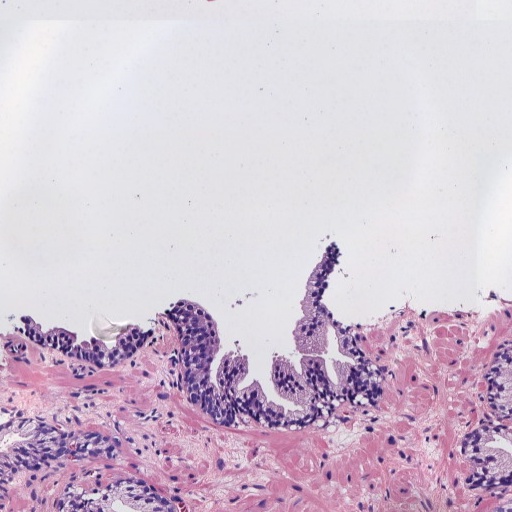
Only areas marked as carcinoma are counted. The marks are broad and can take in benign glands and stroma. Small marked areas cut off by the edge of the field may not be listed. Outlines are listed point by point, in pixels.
H&E section of a prostate core biopsy.
Benign prostatic tissue; no carcinoma.